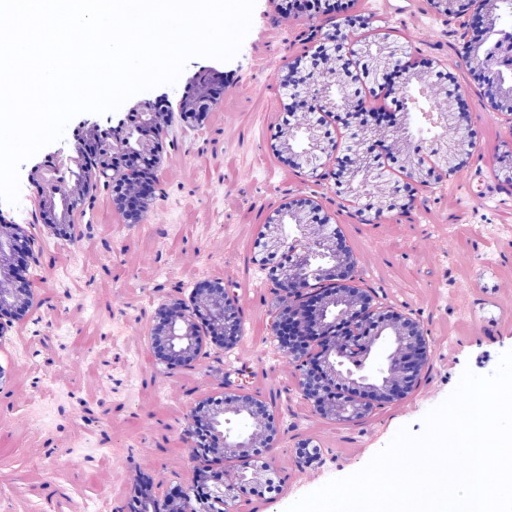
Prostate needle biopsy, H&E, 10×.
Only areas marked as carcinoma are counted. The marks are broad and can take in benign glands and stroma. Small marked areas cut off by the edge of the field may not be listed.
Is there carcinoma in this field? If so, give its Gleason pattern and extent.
Yes: adenocarcinoma, Gleason pattern 3.
Pattern 3 in about 70% of the tissue.